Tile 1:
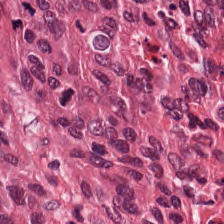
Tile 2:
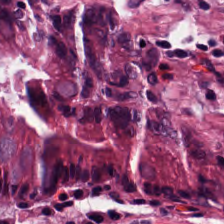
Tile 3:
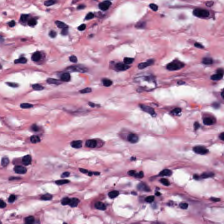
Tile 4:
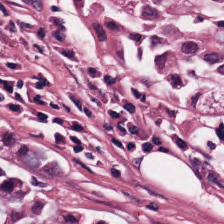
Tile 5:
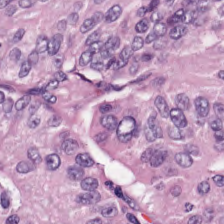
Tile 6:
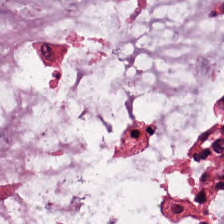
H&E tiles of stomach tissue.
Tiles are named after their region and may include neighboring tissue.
Tile 1: tumor epithelium.
Tile 2: tumor epithelium.
Tile 3: stroma.
Tile 4: stroma.
Tile 5: tumor epithelium.
Tile 6: mucus.